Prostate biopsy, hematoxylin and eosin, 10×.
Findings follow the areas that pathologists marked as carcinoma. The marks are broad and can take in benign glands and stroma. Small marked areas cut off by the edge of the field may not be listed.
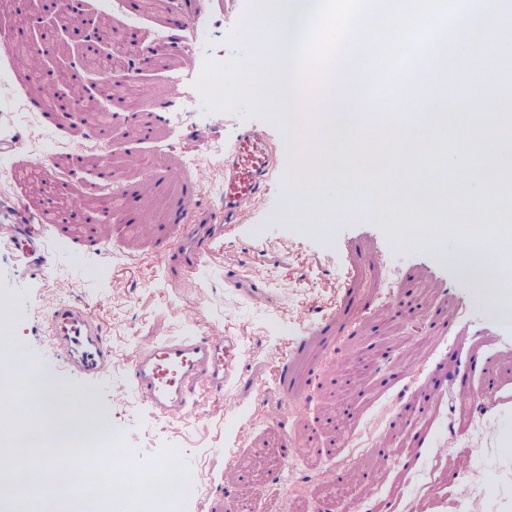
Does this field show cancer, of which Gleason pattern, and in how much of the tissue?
Benign prostatic tissue; no carcinoma.